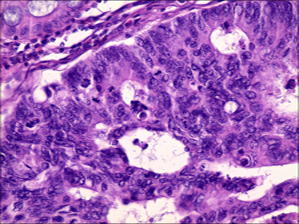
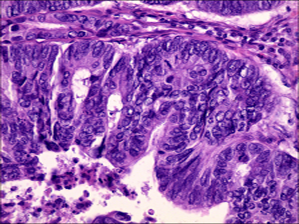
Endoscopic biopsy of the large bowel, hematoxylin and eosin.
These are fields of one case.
Diagnosis: adenocarcinoma.